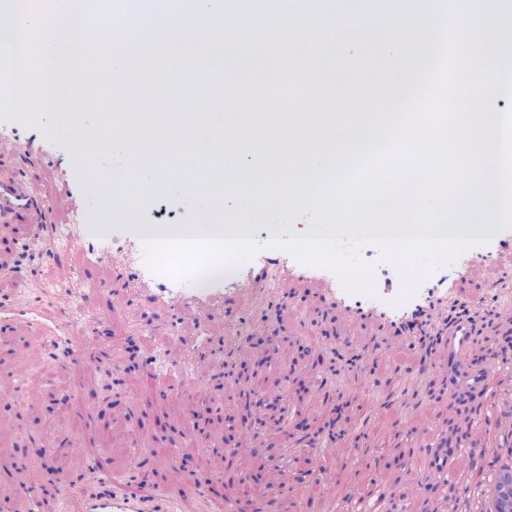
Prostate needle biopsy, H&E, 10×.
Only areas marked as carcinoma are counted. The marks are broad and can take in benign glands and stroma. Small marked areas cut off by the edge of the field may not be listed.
No carcinoma. Benign prostate.